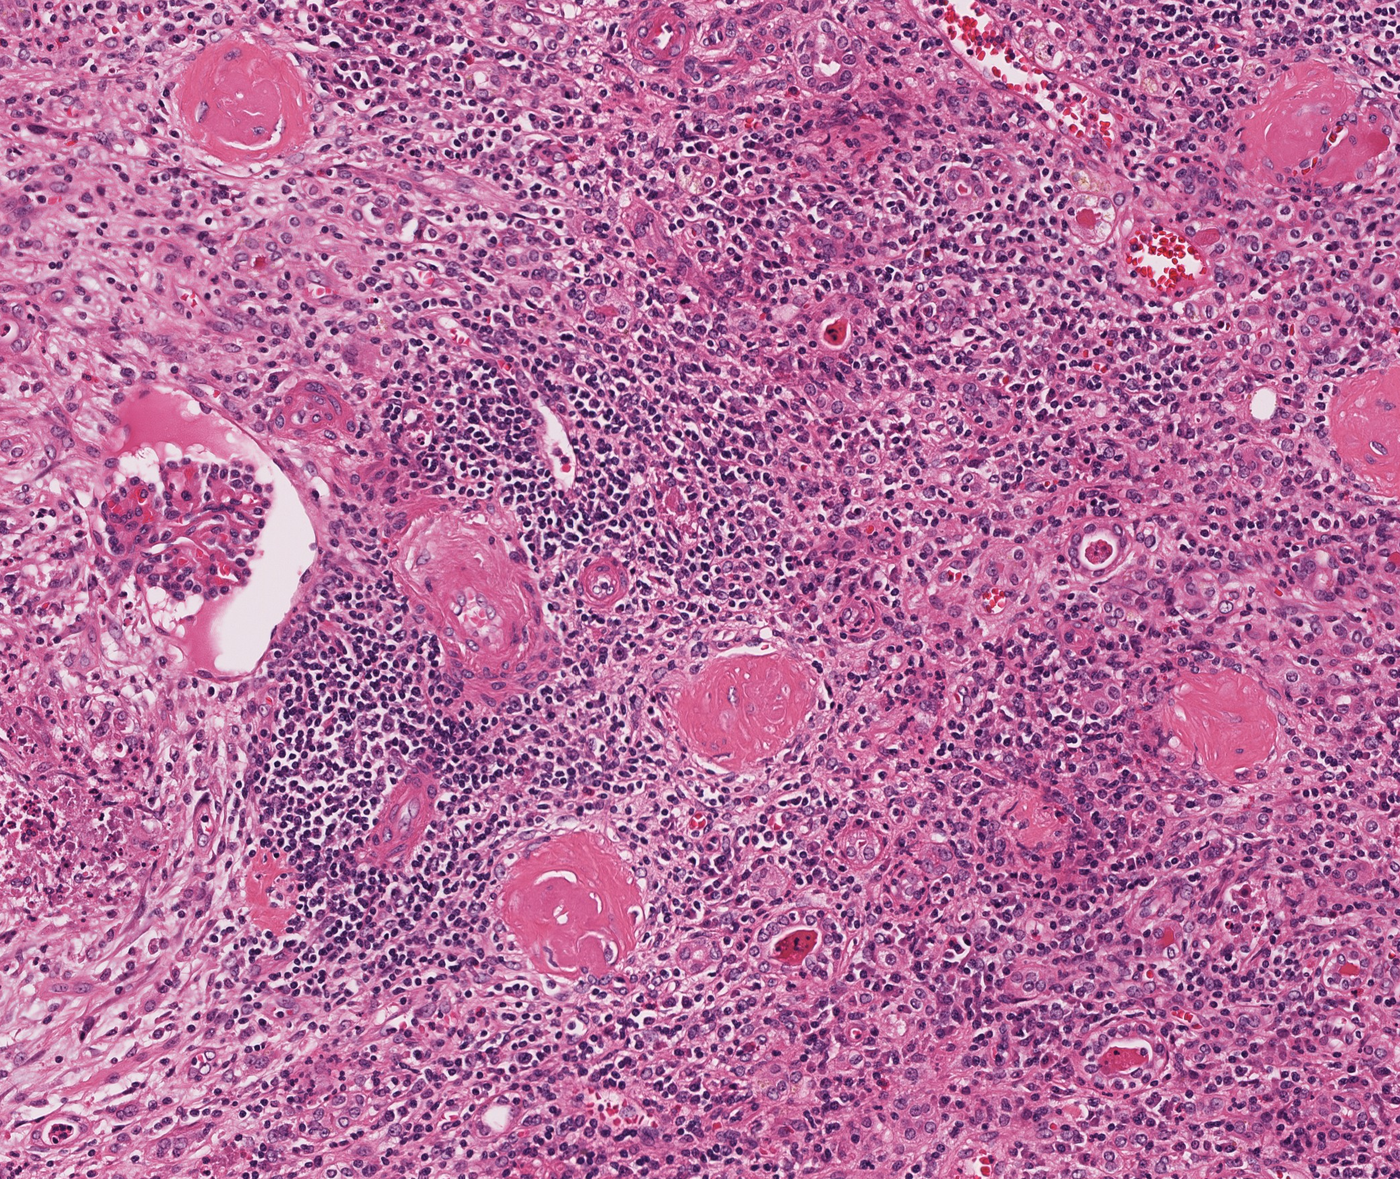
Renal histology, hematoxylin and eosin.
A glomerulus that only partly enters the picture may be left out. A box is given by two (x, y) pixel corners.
8 glomeruli: 1 normal and 7 sclerosed, so 88% are sclerosed.
Sclerosed:
- (173, 32)-(318, 188)
- (399, 509)-(543, 693)
- (499, 820)-(650, 991)
- (676, 638)-(826, 784)
- (1162, 670)-(1291, 799)
- (1230, 63)-(1399, 207)
- (1319, 369)-(1399, 509) (cut by the edge)
Normal:
- (93, 368)-(324, 694)